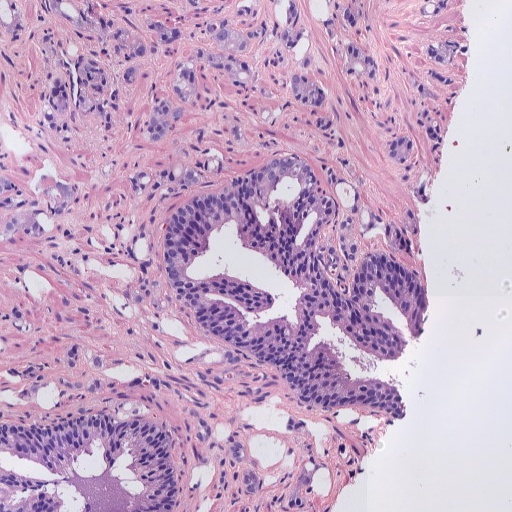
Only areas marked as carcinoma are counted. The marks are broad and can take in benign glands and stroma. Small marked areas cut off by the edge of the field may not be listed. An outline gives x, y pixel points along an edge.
Prostate needle biopsy, H&E, 10×.
Adenocarcinoma of the prostate, Gleason pattern 3 in about 30% of the tissue.
Pattern 3:
0,169 0,237 7,238 13,246 47,256 55,250 59,241 70,237 70,225 54,214 48,214 24,202 22,180 12,172
0,0 0,37 20,44 31,60 42,117 71,127 101,104 105,114 137,130 151,145 153,155 123,176 119,198 99,214 84,204 83,179 75,173 49,176 35,191 51,211 86,225 84,250 106,259 120,279 129,278 132,303 160,343 162,363 202,393 209,410 190,414 190,430 200,445 233,462 233,491 217,511 259,506 268,485 251,459 257,437 240,415 215,407 200,377 176,358 152,315 149,230 131,217 147,183 142,181 164,154 162,145 187,125 183,143 152,178 149,204 157,211 203,194 226,176 241,186 244,194 240,196 245,195 266,171 287,157 287,151 218,146 209,132 207,104 219,86 244,91 250,85 260,85 264,58 274,49 283,54 281,92 290,108 301,112 309,124 313,147 336,147 338,117 317,86 312,68 312,48 318,40 335,71 352,85 377,125 385,159 410,187 419,212 425,201 426,178 412,130 432,159 442,153 446,131 435,112 423,111 416,92 420,83 424,90 442,95 455,91 458,81 453,74 435,67 460,53 462,28 452,22 429,46 393,60 401,95 393,101 388,95 387,62 368,39 365,0 322,0 321,8 314,8 313,0